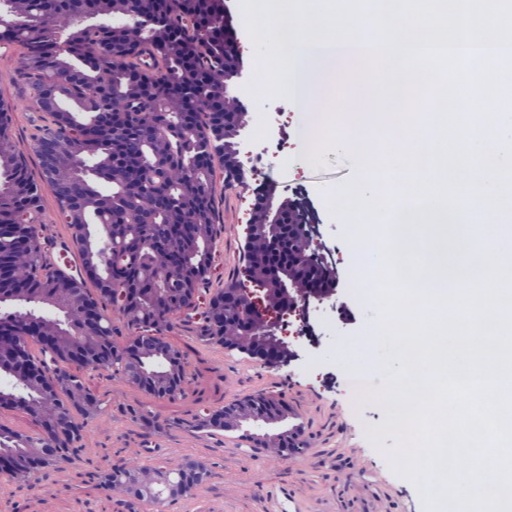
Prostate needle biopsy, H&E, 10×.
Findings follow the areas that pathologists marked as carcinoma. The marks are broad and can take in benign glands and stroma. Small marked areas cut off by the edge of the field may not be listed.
Diagnosis: adenocarcinoma
Gleason pattern 4: about 60% of the tissue
Gleason pattern 3: under 5% of the tissue
Cribriform glands are present.